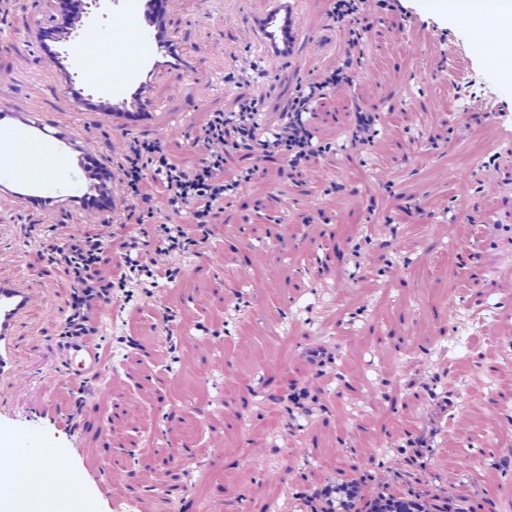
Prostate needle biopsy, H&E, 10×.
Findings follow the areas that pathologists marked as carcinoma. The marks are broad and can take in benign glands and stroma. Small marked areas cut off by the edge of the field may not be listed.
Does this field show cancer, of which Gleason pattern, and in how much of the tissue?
Benign prostatic tissue; no carcinoma.